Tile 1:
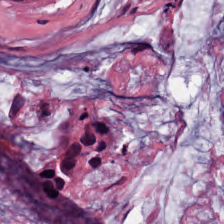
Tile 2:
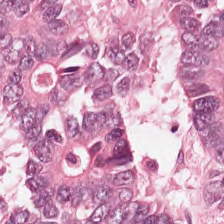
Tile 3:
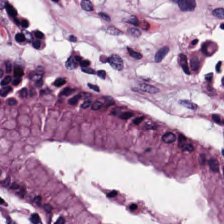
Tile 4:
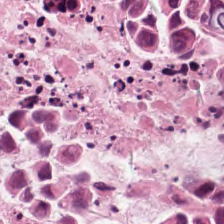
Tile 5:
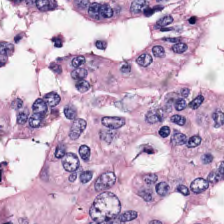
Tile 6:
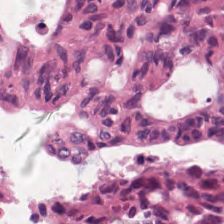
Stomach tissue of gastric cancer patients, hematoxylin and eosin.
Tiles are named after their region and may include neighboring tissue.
Tile 1: mucin.
Tile 2: tumor epithelium.
Tile 3: normal gastric mucosa.
Tile 4: debris.
Tile 5: tumor epithelium.
Tile 6: tumor epithelium.